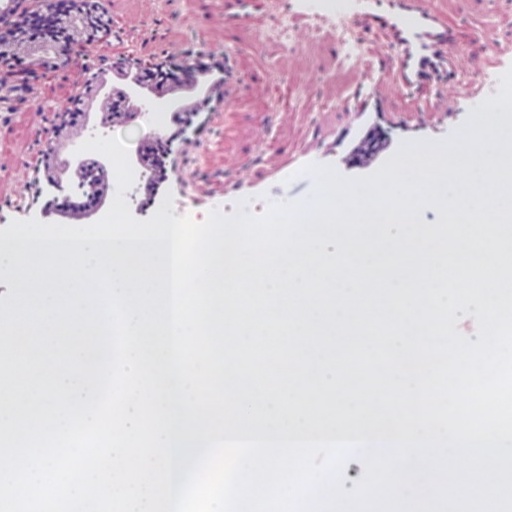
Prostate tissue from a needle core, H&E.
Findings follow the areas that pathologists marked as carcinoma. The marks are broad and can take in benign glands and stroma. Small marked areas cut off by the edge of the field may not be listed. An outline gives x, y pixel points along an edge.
No carcinoma. Benign prostate.